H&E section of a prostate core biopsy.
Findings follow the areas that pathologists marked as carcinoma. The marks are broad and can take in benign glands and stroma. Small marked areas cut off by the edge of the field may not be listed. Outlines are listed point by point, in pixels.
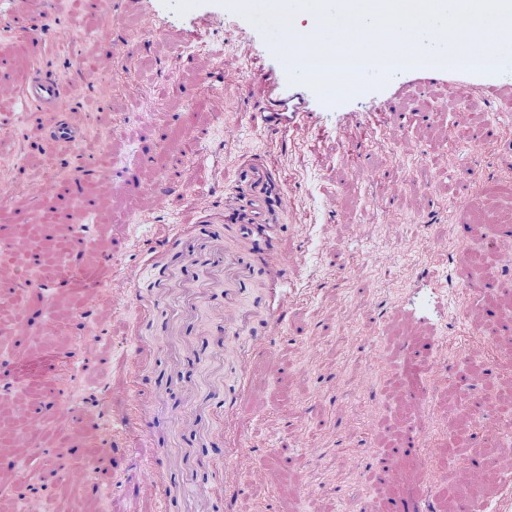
Benign prostatic tissue; no carcinoma.